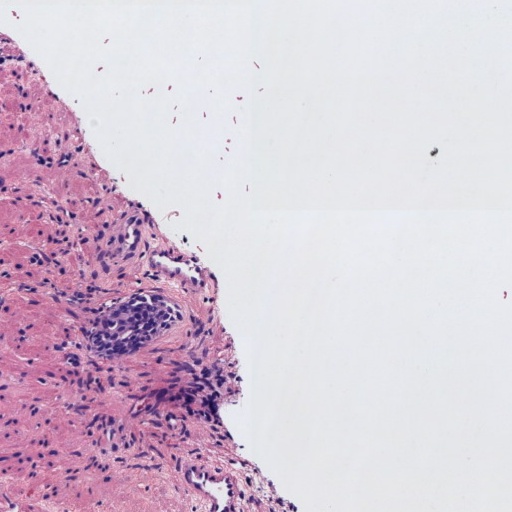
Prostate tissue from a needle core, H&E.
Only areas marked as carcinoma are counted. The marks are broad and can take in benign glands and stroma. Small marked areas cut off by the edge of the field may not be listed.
Benign prostatic tissue; no carcinoma.